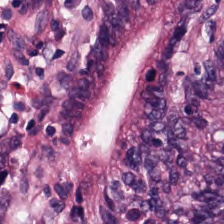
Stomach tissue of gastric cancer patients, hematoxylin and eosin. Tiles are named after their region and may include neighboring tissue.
Tissue type: tumor epithelium.
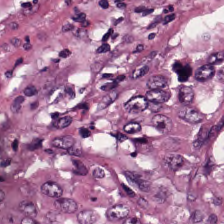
Tissue type: tumor epithelium.
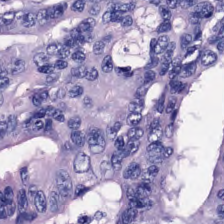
Tissue type: tumor epithelium.
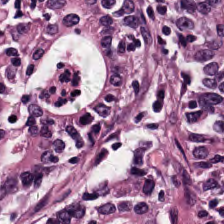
Tissue type: tumor epithelium.
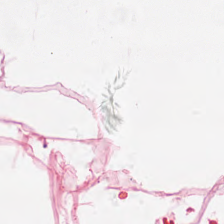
Tissue type: adipose tissue.
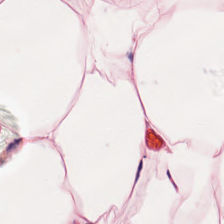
Tissue type: adipose tissue.